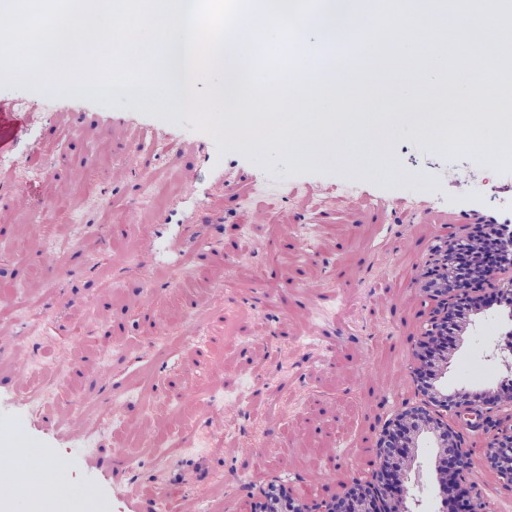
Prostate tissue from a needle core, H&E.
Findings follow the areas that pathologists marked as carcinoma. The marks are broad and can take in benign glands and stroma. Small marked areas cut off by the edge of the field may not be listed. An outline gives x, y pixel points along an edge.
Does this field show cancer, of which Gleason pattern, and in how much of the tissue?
Benign prostatic tissue; no carcinoma.